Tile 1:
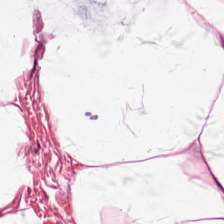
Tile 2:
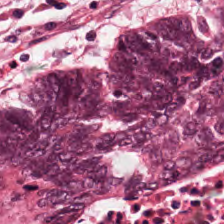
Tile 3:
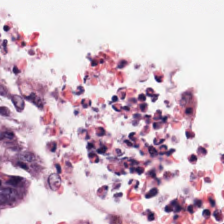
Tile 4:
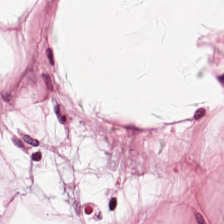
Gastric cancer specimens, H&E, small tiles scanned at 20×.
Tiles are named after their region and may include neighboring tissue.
Tile 1: adipose tissue.
Tile 2: tumor epithelium.
Tile 3: debris.
Tile 4: adipose tissue.